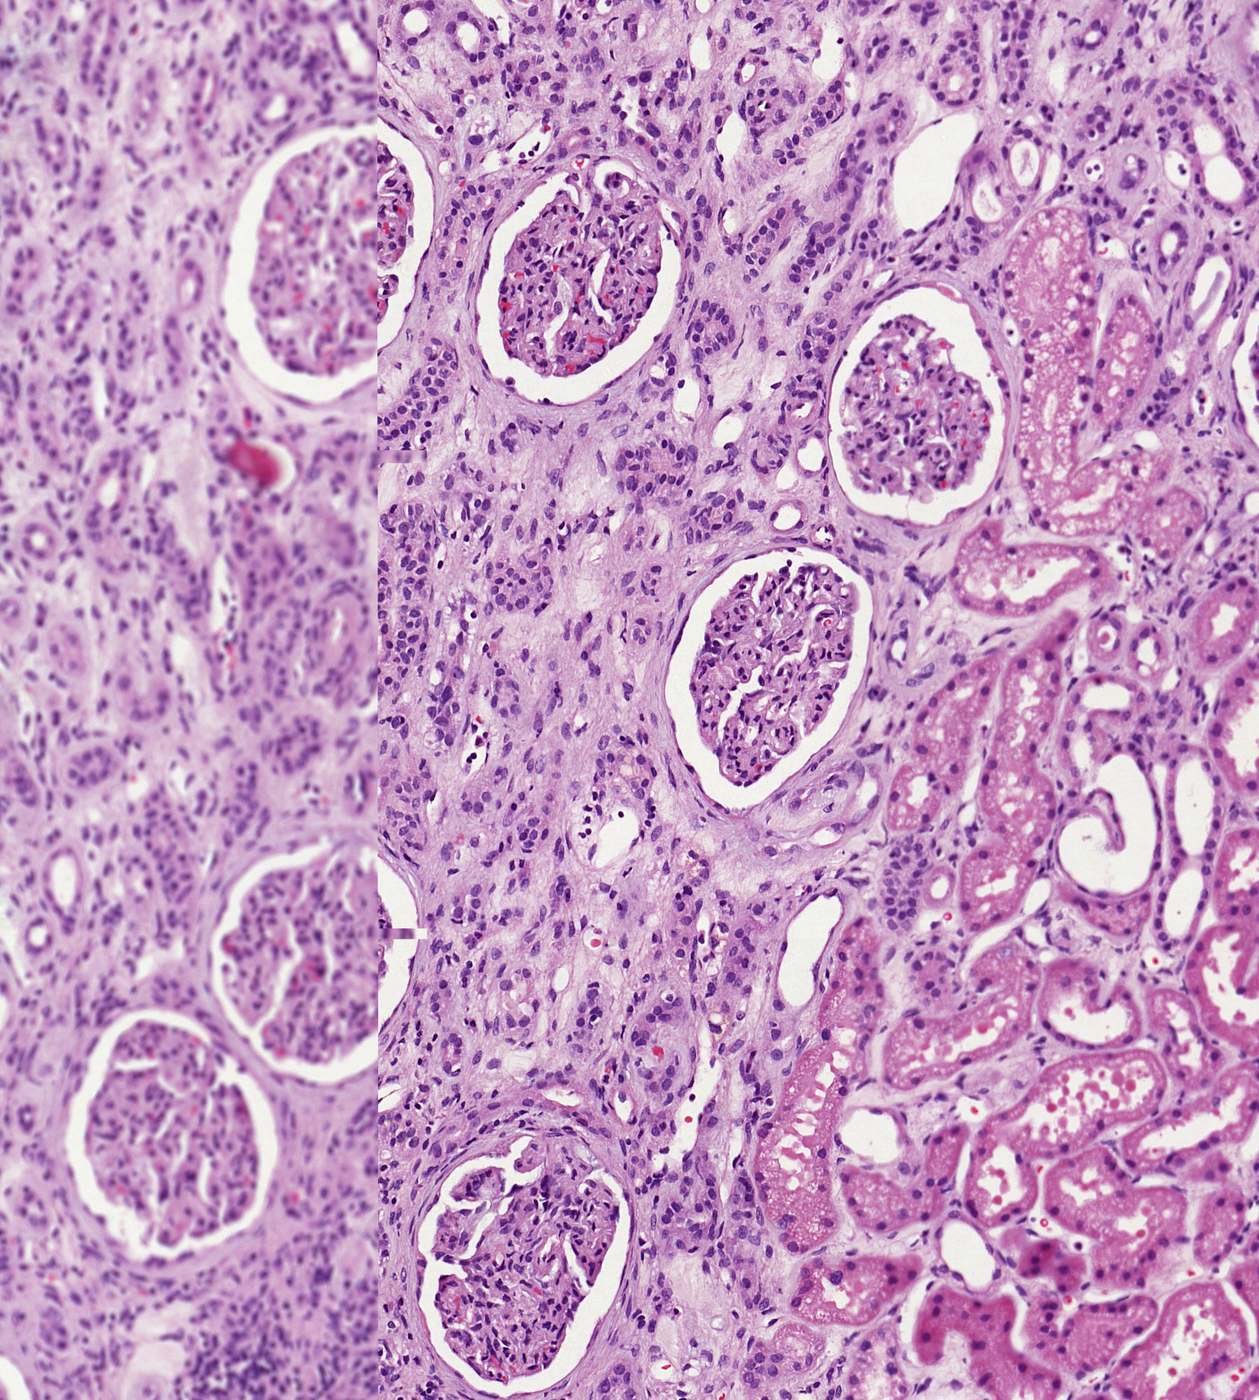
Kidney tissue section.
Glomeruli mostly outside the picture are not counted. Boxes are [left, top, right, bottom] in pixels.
Non-sclerosed glomerulus: [64, 1001, 288, 1268]
Non-sclerosed glomerulus: [203, 831, 431, 1083]
Non-sclerosed glomerulus: [219, 104, 451, 419]
Non-sclerosed glomerulus: [406, 1129, 650, 1399]
Non-sclerosed glomerulus: [474, 152, 693, 419]
Non-sclerosed glomerulus: [662, 537, 890, 817]
Non-sclerosed glomerulus: [822, 278, 1017, 532]
7 glomeruli, none sclerotic.